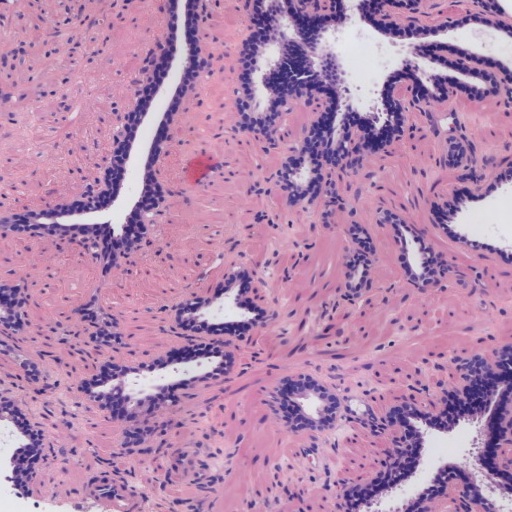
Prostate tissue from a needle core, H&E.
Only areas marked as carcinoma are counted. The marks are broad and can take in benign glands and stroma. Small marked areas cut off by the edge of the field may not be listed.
Benign prostatic tissue; no carcinoma.